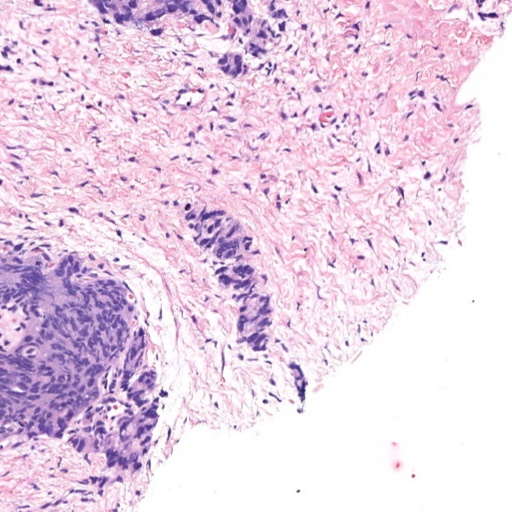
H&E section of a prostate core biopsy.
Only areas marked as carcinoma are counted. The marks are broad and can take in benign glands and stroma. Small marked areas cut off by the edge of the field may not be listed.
Adenocarcinoma, Gleason pattern 5 in about 25% of the tissue.